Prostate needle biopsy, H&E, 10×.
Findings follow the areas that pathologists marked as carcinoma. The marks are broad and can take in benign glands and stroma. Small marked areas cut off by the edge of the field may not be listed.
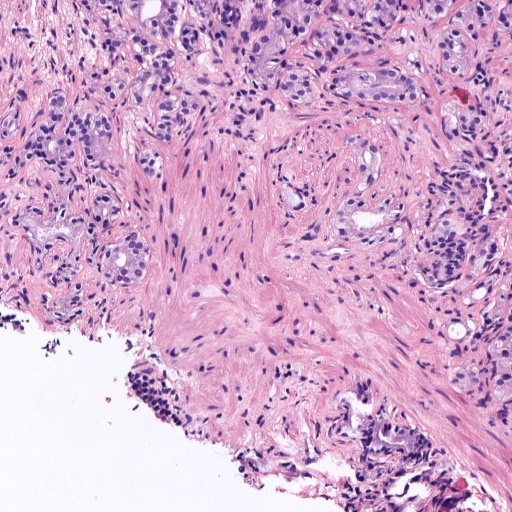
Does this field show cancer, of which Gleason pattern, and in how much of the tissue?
Yes: adenocarcinoma, Gleason patterns 4 and 3.
Pattern 4 in about 25% and pattern 3 in under 5% of the tissue.